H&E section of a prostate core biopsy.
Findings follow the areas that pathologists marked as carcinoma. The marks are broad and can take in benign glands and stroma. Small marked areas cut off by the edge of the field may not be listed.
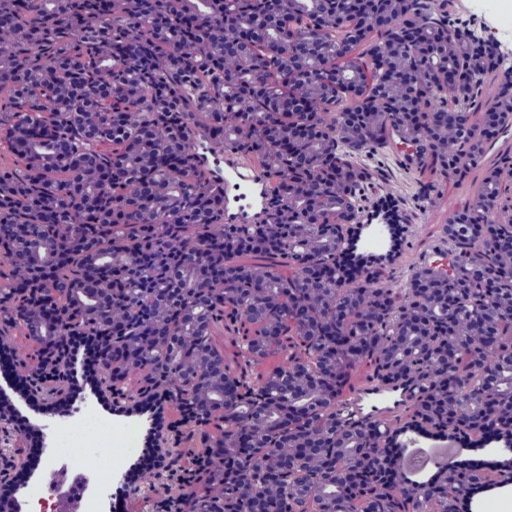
Adenocarcinoma, Gleason pattern 4 in about 85% of the tissue.
No cribriform glands.